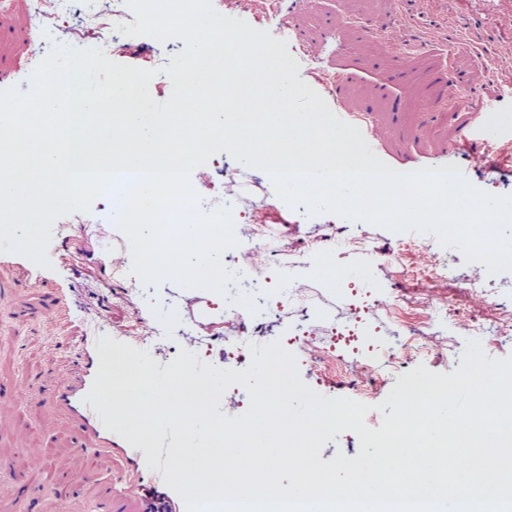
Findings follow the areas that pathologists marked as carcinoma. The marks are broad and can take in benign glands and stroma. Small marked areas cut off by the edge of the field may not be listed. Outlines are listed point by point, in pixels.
H&E section of a prostate core biopsy.
No carcinoma. Benign prostate.